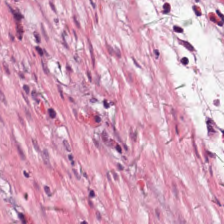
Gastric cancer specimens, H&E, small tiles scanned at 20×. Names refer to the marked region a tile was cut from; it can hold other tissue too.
Region of stroma.
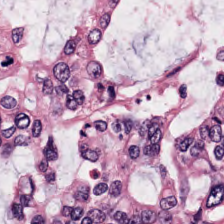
Region of tumor epithelium.
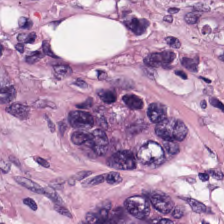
Region of tumor epithelium.
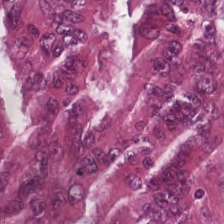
Region of tumor epithelium.